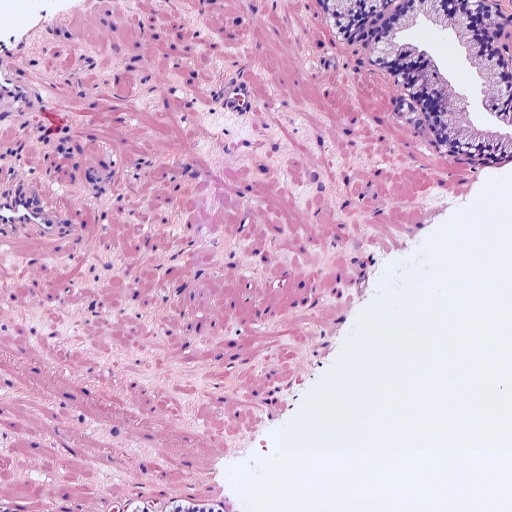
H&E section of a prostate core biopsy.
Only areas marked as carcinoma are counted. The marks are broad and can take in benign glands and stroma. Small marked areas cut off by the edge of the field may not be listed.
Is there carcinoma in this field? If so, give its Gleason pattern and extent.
Benign prostatic tissue; no carcinoma.